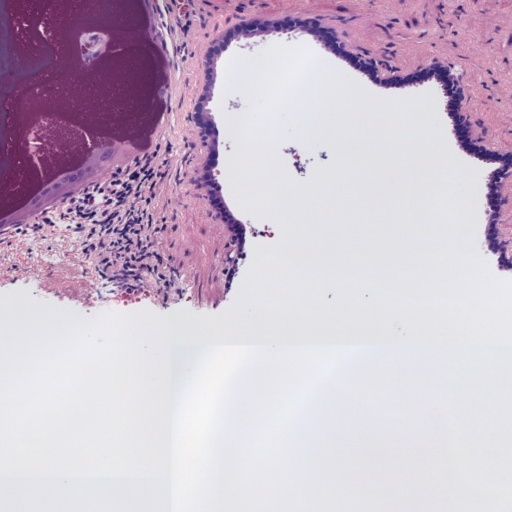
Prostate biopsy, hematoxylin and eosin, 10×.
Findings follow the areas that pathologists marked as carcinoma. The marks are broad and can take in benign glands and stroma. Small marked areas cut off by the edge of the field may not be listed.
Benign prostatic tissue; no carcinoma.